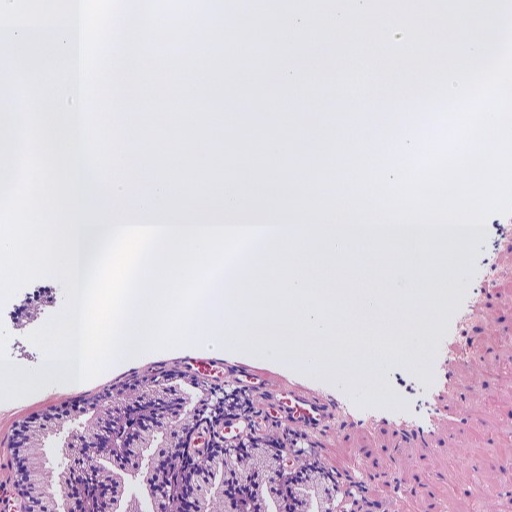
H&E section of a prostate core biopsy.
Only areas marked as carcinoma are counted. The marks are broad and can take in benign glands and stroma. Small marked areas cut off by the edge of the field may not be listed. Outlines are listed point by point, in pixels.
Benign prostatic tissue; no carcinoma.